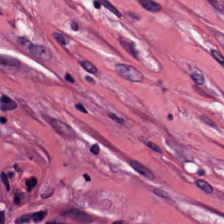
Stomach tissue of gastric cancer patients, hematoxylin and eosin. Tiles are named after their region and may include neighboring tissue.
Tissue type: stroma.
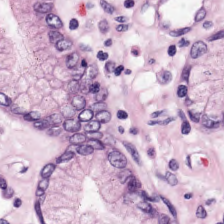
Tissue type: normal mucosa.
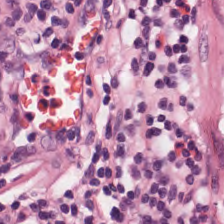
Tissue type: lymphocyte aggregate.
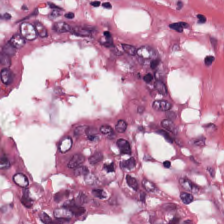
Tissue type: tumor epithelium.